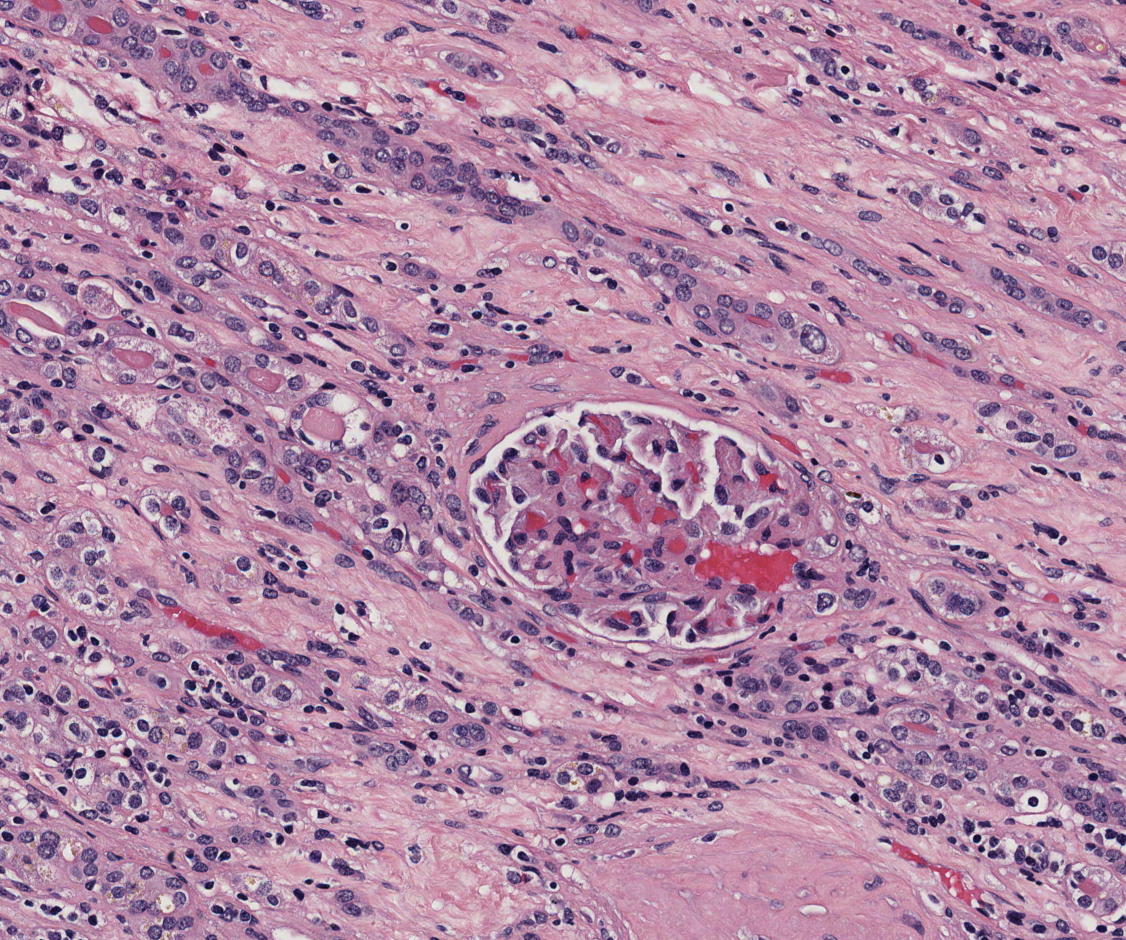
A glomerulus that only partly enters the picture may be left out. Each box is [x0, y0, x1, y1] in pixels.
Kidney tissue section.
2 glomeruli: 1 normal and 1 sclerosed.
Sclerosed:
- [579, 794, 971, 939] (cut by the edge)
Normal:
- [458, 393, 859, 661]